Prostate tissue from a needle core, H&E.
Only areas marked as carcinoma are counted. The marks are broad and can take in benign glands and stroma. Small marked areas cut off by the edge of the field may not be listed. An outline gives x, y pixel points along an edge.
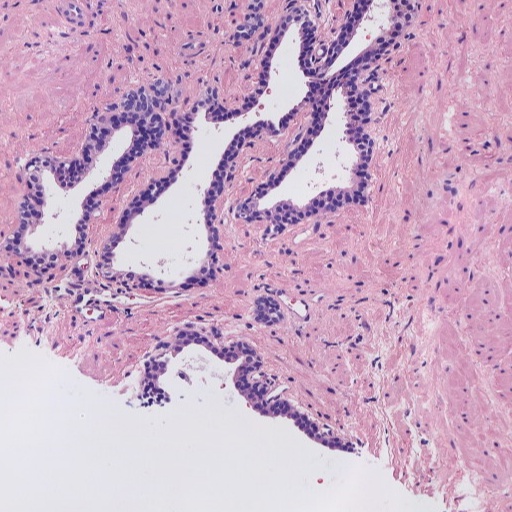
No carcinoma. Benign prostate.